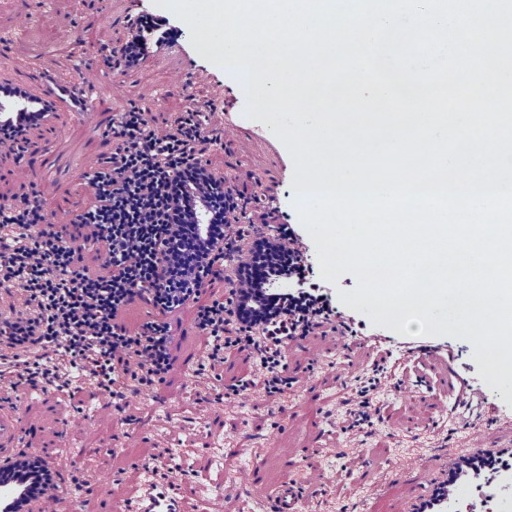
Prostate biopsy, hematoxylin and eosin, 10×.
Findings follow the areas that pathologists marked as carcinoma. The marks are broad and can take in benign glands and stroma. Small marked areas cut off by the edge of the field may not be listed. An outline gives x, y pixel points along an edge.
No carcinoma. Benign prostate.